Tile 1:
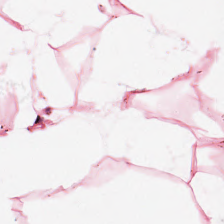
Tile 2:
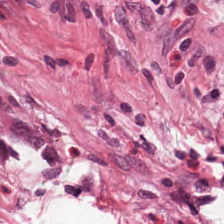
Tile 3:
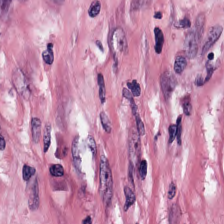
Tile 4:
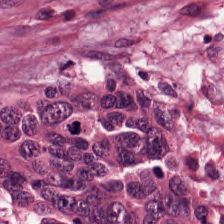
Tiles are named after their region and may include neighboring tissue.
H&E tiles of stomach tissue.
Tile 1: adipose tissue.
Tile 2: stroma.
Tile 3: stroma.
Tile 4: tumor epithelium.